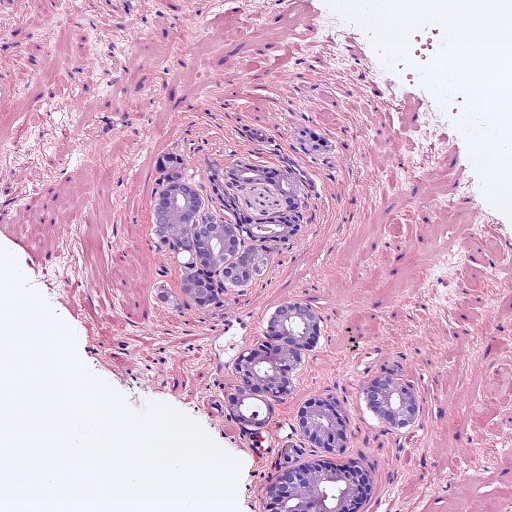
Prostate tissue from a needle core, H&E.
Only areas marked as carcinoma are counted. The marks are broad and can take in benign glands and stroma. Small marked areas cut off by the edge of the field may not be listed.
Diagnosis: prostatic adenocarcinoma
Gleason pattern 3: about 15% of the tissue